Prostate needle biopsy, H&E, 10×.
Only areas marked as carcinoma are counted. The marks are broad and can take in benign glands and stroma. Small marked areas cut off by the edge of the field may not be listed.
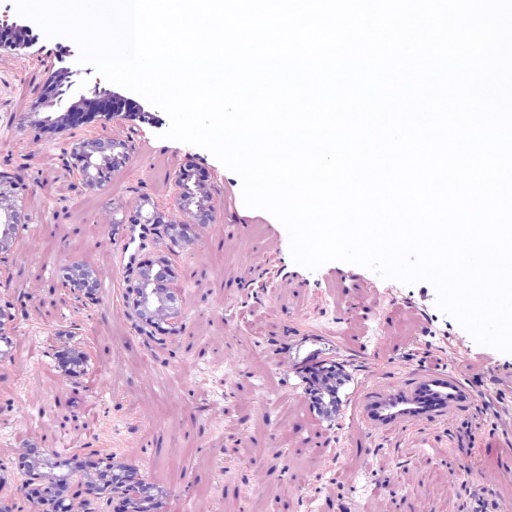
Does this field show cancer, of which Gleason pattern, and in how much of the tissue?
Yes: adenocarcinoma of the prostate, Gleason pattern 4.
Pattern 4 in about 10% of the tissue.